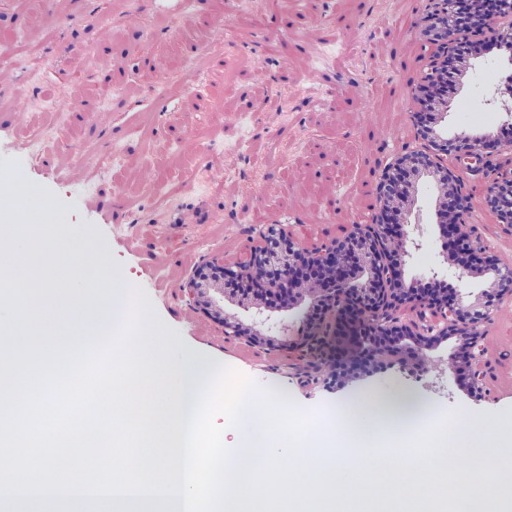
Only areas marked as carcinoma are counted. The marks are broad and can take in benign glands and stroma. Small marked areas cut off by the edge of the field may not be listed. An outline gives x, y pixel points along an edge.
Prostate needle biopsy, H&E, 10×.
No carcinoma. Benign prostate.